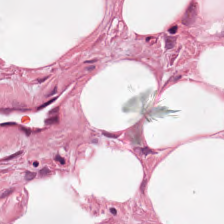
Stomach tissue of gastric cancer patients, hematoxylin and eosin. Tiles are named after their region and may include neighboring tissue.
Tissue type: adipose tissue.